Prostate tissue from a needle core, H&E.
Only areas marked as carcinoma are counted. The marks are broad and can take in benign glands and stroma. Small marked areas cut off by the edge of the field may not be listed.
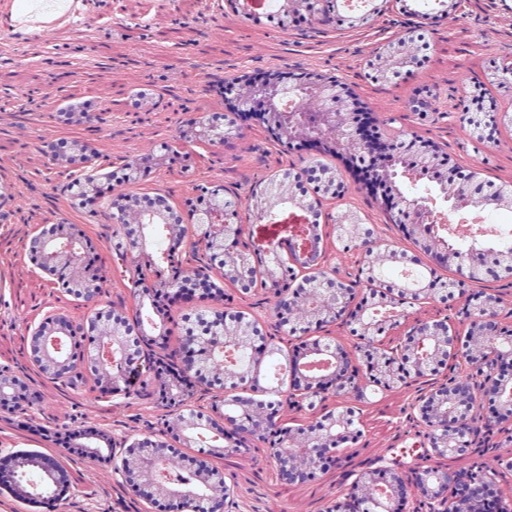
Adenocarcinoma of the prostate, Gleason pattern 3 in about 15% of the tissue.